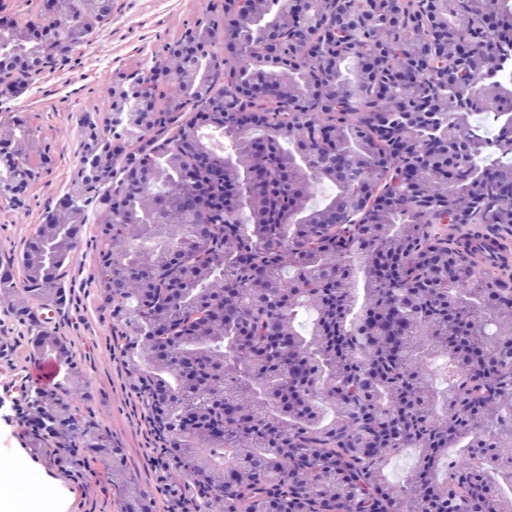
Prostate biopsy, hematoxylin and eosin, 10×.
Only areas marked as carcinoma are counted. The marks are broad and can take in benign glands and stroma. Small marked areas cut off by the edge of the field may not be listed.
Diagnosis: prostatic adenocarcinoma
Gleason pattern 4: nearly all of the tissue